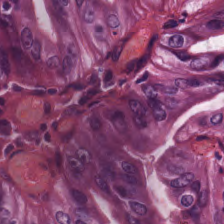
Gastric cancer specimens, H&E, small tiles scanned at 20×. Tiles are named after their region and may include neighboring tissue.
Tumor epithelium.
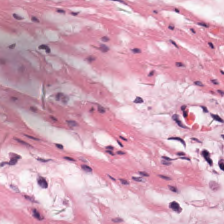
Smooth muscle.